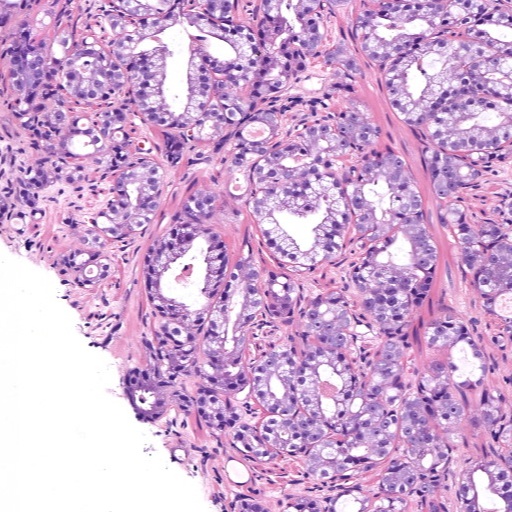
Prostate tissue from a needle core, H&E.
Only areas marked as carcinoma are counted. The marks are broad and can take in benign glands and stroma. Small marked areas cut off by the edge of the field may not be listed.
Diagnosis: prostatic adenocarcinoma
Gleason pattern 4: about 70% of the tissue
Cribriform pattern: absent.